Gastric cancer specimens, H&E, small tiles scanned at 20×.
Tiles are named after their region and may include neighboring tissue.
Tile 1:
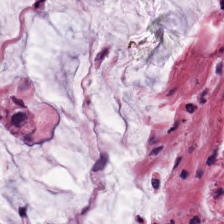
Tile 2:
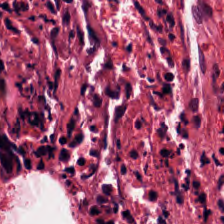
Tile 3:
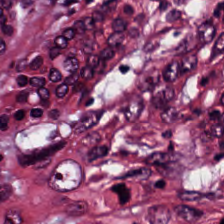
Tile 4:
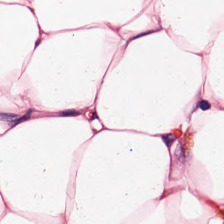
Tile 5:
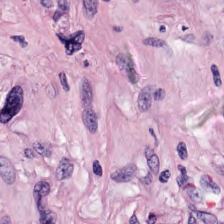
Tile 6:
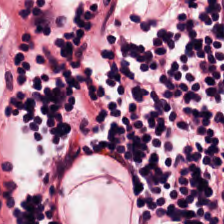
Tile 1: mucus.
Tile 2: debris.
Tile 3: tumor epithelium.
Tile 4: adipose tissue.
Tile 5: stroma.
Tile 6: lymphocyte aggregate.